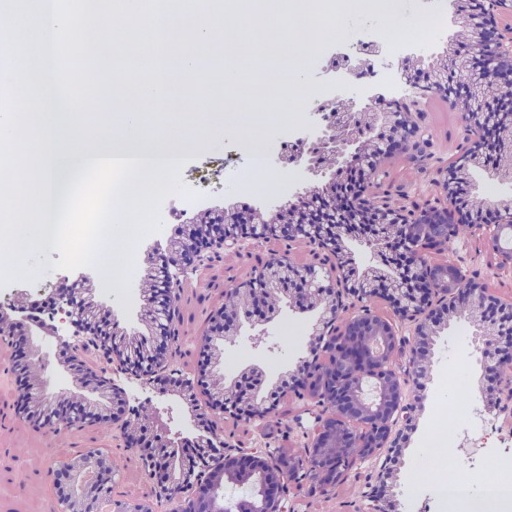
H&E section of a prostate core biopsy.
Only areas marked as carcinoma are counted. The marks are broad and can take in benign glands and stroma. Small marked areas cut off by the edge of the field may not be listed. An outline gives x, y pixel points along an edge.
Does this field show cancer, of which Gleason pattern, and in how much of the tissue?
Yes: adenocarcinoma, Gleason pattern 3.
Pattern 3 in about 20% of the tissue.
Pattern 3:
511,221 481,232 472,257 438,277 420,302 400,314 342,316 311,374 304,427 282,453 239,445 195,472 167,502 124,506 111,492 102,463 82,450 63,450 34,472 33,501 41,511 296,511 347,494 380,463 395,399 393,365 432,295 469,277 491,277 511,289 511,244 505,243